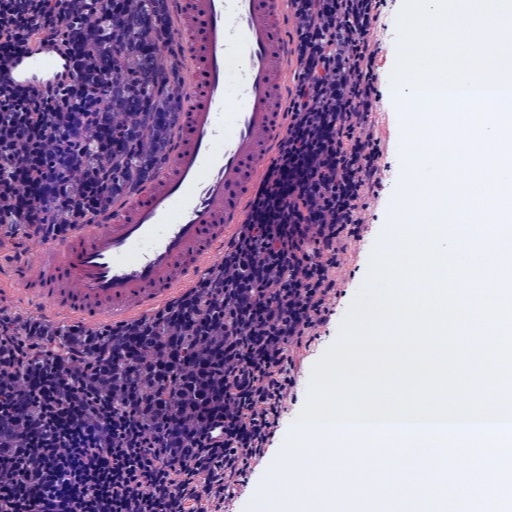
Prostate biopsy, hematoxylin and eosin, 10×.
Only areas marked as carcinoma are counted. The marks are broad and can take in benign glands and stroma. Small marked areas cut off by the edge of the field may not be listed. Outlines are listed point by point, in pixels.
Diagnosis: adenocarcinoma of the prostate
Gleason pattern 5: about 60% of the tissue
Pattern 5:
(167, 37) (127, 47) (74, 98) (21, 115) (0, 87) (1, 224) (35, 228) (167, 185) (187, 158) (197, 122)
(399, 0) (300, 0) (313, 60) (300, 167) (255, 261) (213, 312) (108, 360) (33, 369) (0, 358) (0, 511) (237, 511) (381, 218) (395, 167) (383, 68)